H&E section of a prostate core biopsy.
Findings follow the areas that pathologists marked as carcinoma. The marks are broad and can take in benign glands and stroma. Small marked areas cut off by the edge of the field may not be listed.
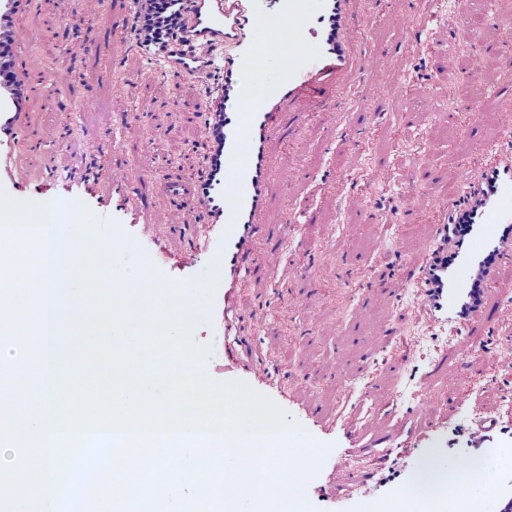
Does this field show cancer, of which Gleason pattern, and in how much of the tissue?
No carcinoma. Benign prostate.